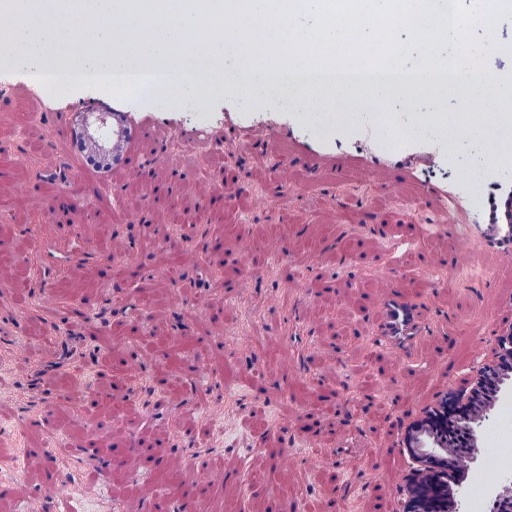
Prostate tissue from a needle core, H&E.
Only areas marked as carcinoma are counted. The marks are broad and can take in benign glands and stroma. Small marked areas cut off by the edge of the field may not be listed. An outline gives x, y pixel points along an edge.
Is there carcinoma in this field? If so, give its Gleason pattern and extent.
Benign prostatic tissue; no carcinoma.